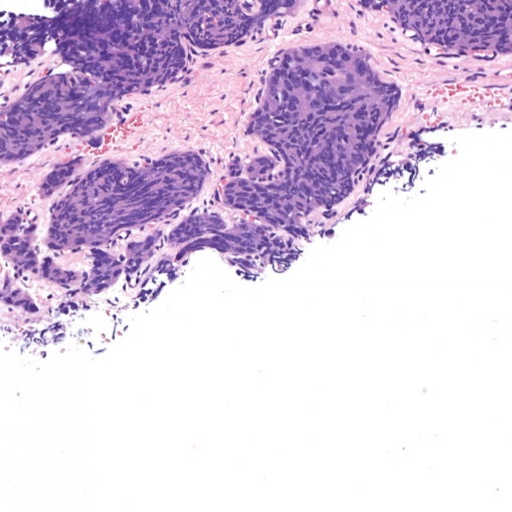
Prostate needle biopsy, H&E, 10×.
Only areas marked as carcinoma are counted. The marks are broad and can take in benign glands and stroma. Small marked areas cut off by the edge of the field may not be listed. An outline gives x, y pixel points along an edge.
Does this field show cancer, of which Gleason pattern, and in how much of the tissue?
Yes: adenocarcinoma, Gleason pattern 5.
Pattern 5 in about 60% of the tissue.
Pattern 5:
(402, 96) (399, 101) (395, 88) (378, 75) (370, 48) (321, 42) (283, 53) (241, 123) (239, 135) (255, 134) (274, 148) (285, 162) (285, 173) (272, 179) (275, 162) (269, 157) (244, 166) (239, 153) (228, 157) (222, 168) (227, 181) (216, 193) (215, 204) (247, 212) (260, 222) (254, 225) (245, 217) (234, 230) (211, 212) (198, 214) (171, 229) (159, 228) (114, 253) (114, 244) (125, 233) (166, 221) (193, 201) (204, 174) (204, 161) (182, 151) (143, 171) (115, 160) (83, 173) (91, 160) (88, 155) (61, 163) (36, 194) (36, 201) (41, 202) (60, 189) (67, 190) (50, 207) (49, 225) (40, 239) (41, 245) (52, 251) (50, 258) (41, 260) (36, 255) (37, 228) (28, 222) (29, 210) (20, 209) (7, 221) (0, 208) (0, 302) (24, 312) (40, 311) (37, 299) (16, 286) (23, 278) (74, 289) (87, 297) (98, 295) (163, 247) (174, 252) (170, 263) (176, 264) (200, 251) (230, 257) (255, 255) (278, 235) (306, 239) (303, 222) (310, 212) (334, 210) (349, 199) (353, 179) (375, 155)
(0, 168) (23, 163) (62, 137) (100, 147) (115, 123) (111, 102) (178, 80) (184, 65) (180, 35) (200, 50) (220, 50) (272, 20) (264, 18) (286, 0) (82, 0) (52, 20) (15, 17) (8, 25) (10, 66) (39, 58) (51, 35) (57, 54) (73, 68) (41, 78) (0, 108)
(351, 0) (359, 9) (386, 12) (431, 54) (456, 53) (494, 65) (511, 61) (511, 0)